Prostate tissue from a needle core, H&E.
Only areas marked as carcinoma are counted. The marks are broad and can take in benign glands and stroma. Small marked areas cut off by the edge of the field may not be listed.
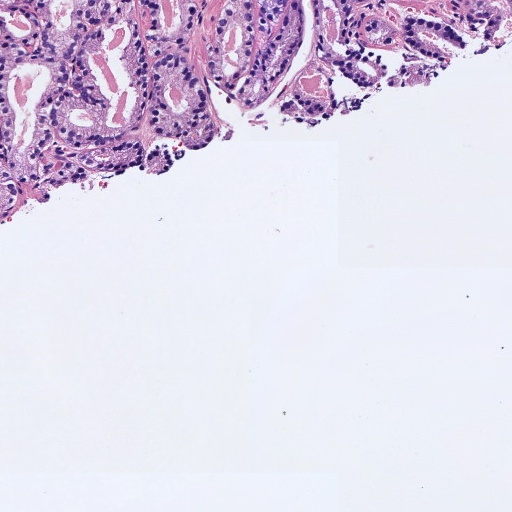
Prostatic adenocarcinoma, Gleason pattern 3 in nearly all of the tissue.